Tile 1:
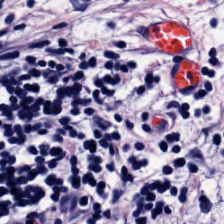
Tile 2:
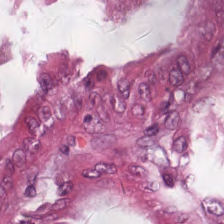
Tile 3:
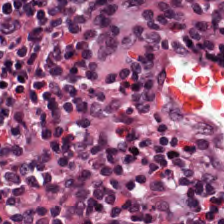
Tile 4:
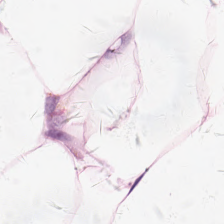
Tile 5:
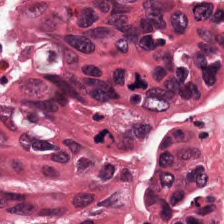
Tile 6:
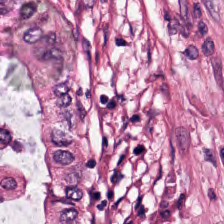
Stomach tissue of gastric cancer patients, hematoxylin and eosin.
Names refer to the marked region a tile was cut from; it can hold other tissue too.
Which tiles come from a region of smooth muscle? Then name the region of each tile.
None of them.
Tile 1: lymphocyte aggregate.
Tile 2: tumor epithelium.
Tile 3: lymphocyte aggregate.
Tile 4: adipose tissue.
Tile 5: tumor epithelium.
Tile 6: tumor epithelium.